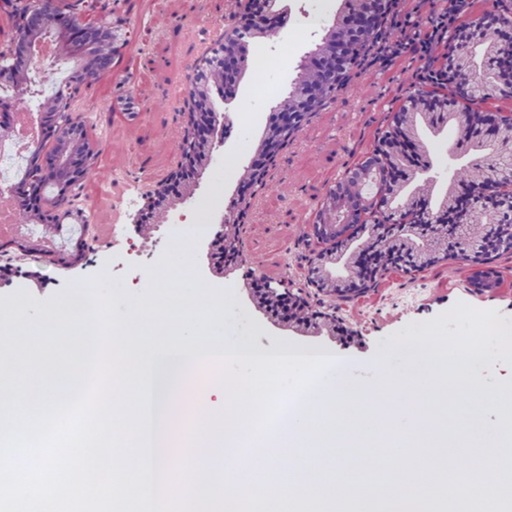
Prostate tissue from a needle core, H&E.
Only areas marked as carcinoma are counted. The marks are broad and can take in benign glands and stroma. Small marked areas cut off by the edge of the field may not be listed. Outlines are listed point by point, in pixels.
Diagnosis: adenocarcinoma of the prostate
Gleason pattern 3: about 20% of the tissue
Pattern 3:
0,0 0,255 21,250 42,266 85,271 87,223 70,197 87,168 94,121 114,112 129,127 140,123 137,78 122,76 86,119 67,109 82,88 125,70 133,1